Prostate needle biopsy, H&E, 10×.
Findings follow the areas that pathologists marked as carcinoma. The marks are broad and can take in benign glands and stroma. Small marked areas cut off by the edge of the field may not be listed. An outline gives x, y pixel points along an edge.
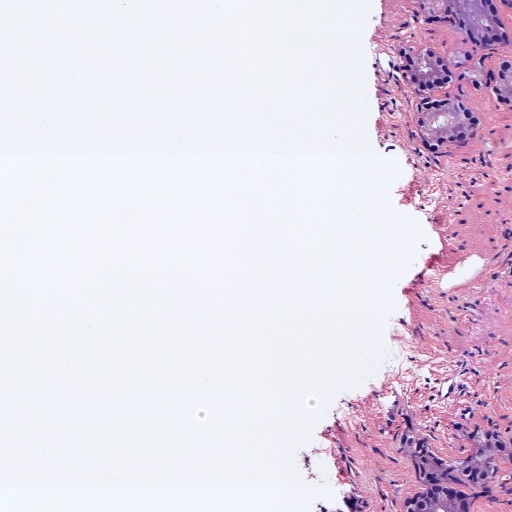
Adenocarcinoma, Gleason pattern 3 in about 30% of the tissue.
Pattern 3:
405,0 384,48 381,76 409,160 436,171 511,137 511,0